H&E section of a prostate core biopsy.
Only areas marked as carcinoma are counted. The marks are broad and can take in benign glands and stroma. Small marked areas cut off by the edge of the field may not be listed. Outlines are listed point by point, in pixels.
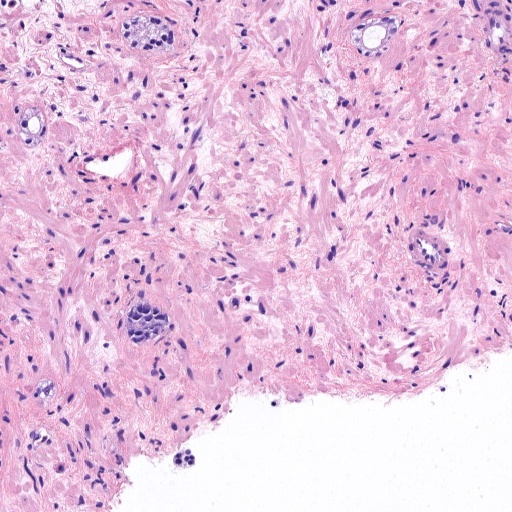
Diagnosis: adenocarcinoma
Gleason pattern 3: under 5% of the tissue
Pattern 3:
399,20 391,15 390,17 368,18 360,21 349,31 350,46 357,55 364,58 380,58 389,50 390,40 394,39 401,27